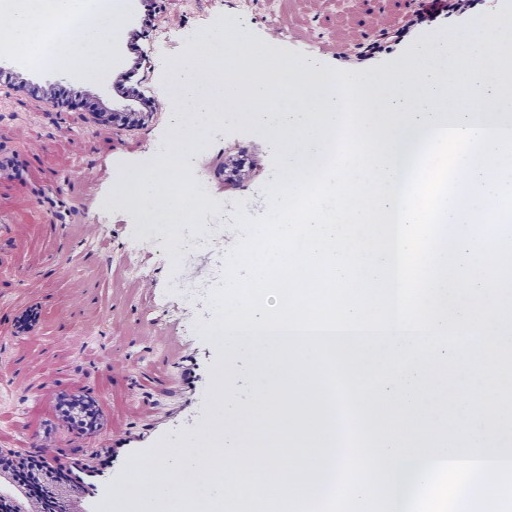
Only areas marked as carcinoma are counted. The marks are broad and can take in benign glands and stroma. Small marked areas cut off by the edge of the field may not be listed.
Prostate tissue from a needle core, H&E.
No carcinoma. Benign prostate.